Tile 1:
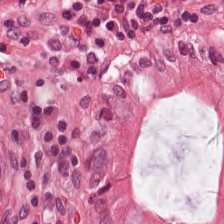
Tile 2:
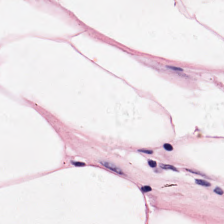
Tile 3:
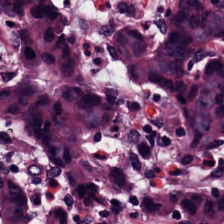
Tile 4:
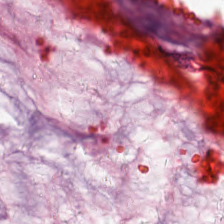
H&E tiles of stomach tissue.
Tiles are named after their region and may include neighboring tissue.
Tile 1: normal gastric mucosa.
Tile 2: adipose tissue.
Tile 3: tumor epithelium.
Tile 4: mucin.